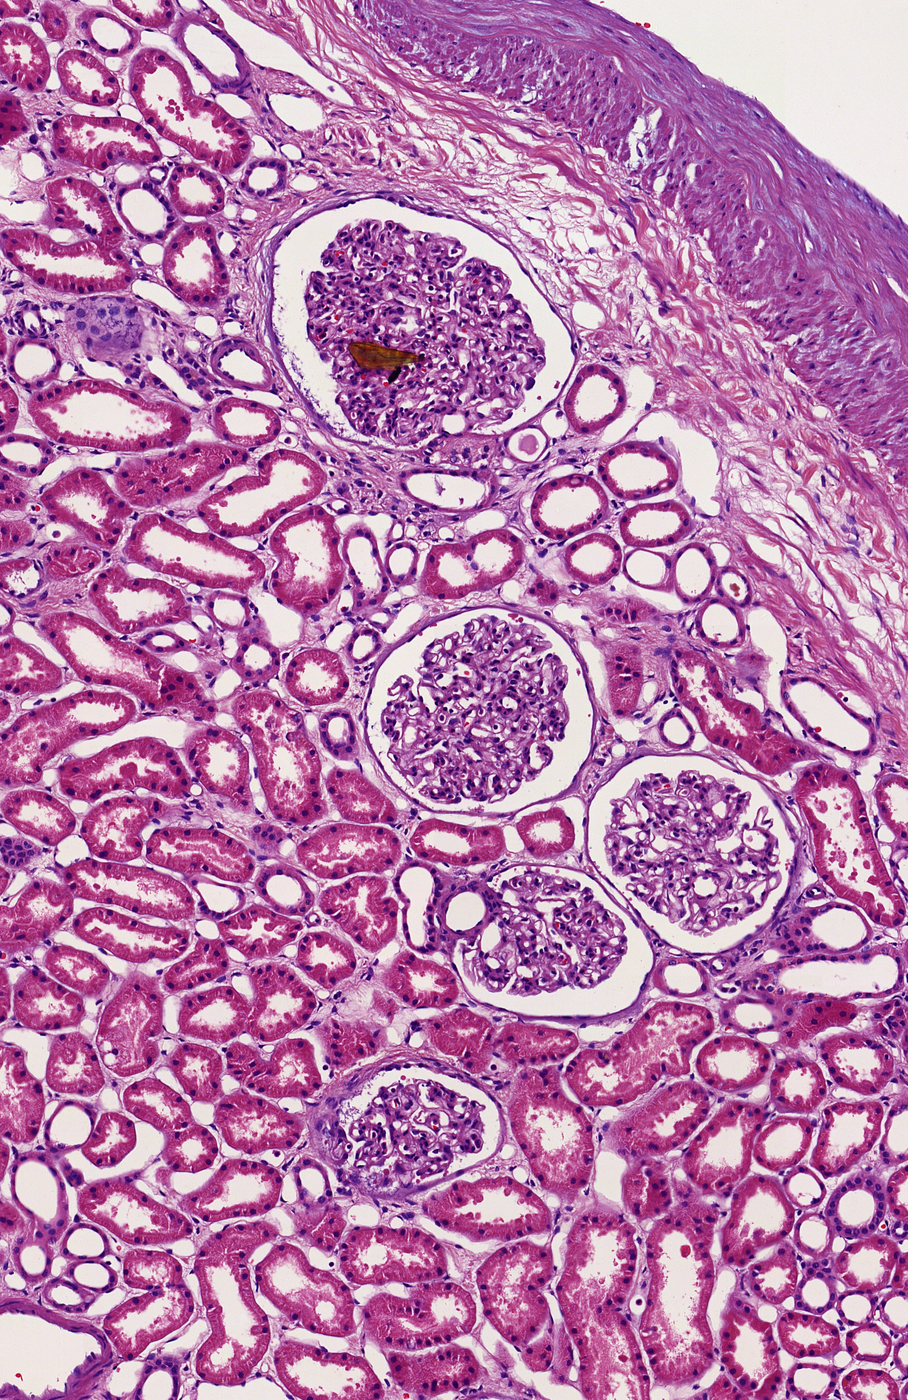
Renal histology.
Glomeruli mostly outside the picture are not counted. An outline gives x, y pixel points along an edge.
5 glomeruli, none sclerosed.
Normal:
- 264,248 260,300 286,391 318,432 361,451 428,463 518,444 559,413 584,373 553,280 484,215 436,194 337,192 293,211
- 489,1066 431,1043 373,1062 321,1096 316,1158 367,1195 429,1205 486,1180 516,1124
- 474,594 417,619 370,661 358,723 429,821 493,830 599,765 603,700 583,643 537,602
- 569,855 505,858 439,901 442,967 479,1014 537,1041 599,1038 650,995 658,936 618,886
- 629,755 594,805 594,868 687,954 749,944 794,904 809,841 785,785 672,748